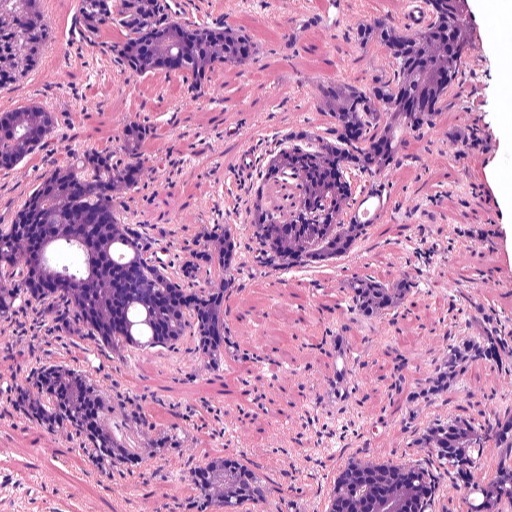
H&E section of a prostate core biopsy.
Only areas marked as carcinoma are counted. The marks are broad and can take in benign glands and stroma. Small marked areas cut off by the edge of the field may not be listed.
Diagnosis: adenocarcinoma of the prostate
Gleason pattern 4: nearly all of the tissue
Cribriform glands are present.